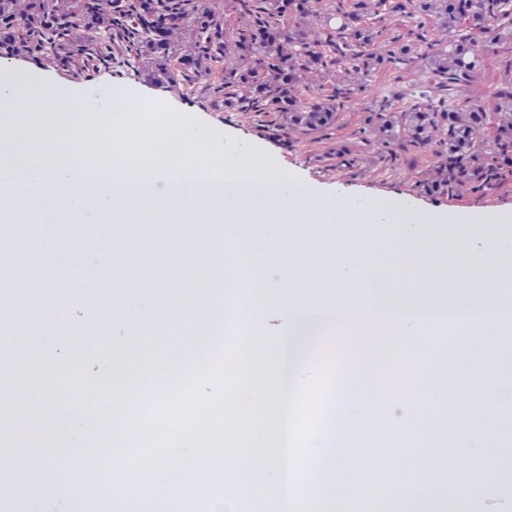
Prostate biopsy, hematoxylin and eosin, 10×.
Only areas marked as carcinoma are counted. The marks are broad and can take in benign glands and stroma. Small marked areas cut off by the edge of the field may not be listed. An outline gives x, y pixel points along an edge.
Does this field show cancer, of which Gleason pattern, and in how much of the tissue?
Yes: adenocarcinoma of the prostate, Gleason pattern 5.
Pattern 5 in about 85% of the tissue.
Pattern 5:
0,0 0,34 152,79 281,159 420,159 511,186 511,0